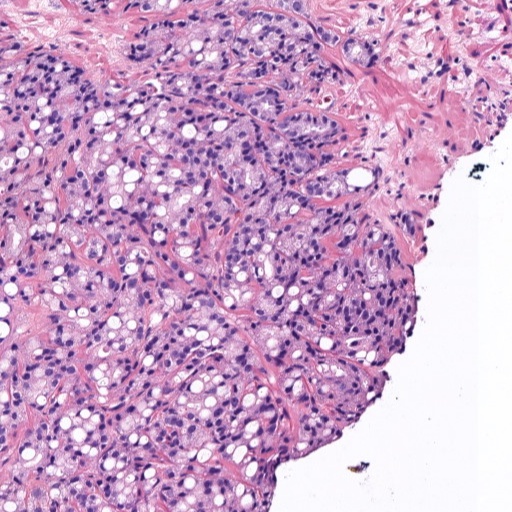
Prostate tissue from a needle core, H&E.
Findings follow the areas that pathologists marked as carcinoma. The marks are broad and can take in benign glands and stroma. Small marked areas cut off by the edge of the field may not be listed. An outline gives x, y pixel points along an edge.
Diagnosis: adenocarcinoma
Gleason pattern 4: about 80% of the tissue
No cribriform glands.
Pattern 4:
0,0 0,511 254,511 416,277 353,213 380,175 330,166 332,119 286,105 326,41 302,0